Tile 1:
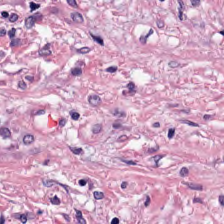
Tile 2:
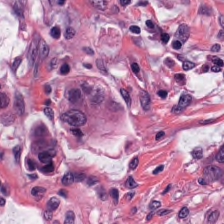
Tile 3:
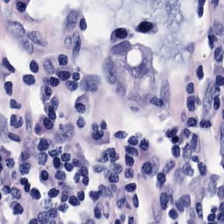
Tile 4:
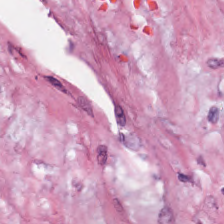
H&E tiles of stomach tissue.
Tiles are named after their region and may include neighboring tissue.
Tile 1: stroma.
Tile 2: tumor epithelium.
Tile 3: lymphocyte aggregate.
Tile 4: stroma.